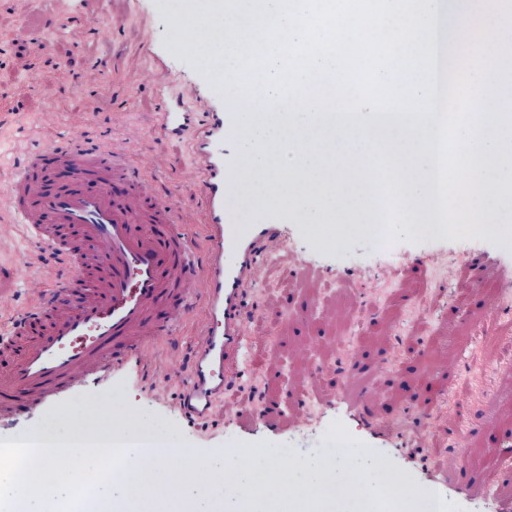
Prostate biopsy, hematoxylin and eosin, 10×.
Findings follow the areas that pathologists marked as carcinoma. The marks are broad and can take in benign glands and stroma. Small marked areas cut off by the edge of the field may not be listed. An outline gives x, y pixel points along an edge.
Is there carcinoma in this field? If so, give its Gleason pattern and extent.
No carcinoma. Benign prostate.